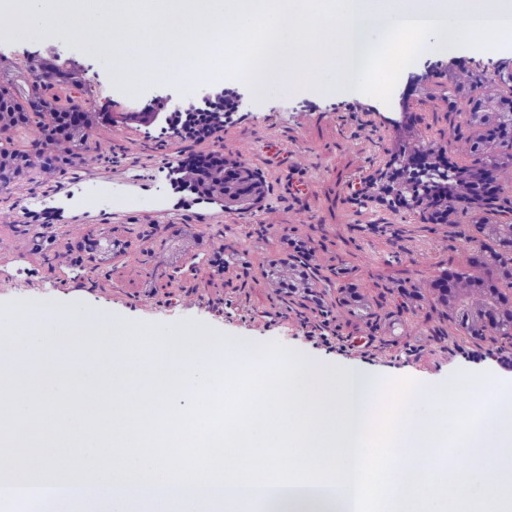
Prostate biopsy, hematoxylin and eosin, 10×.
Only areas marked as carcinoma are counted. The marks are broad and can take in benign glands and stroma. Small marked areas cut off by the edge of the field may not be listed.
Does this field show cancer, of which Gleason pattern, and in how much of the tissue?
Yes: prostatic adenocarcinoma, Gleason patterns 5 and 4.
Pattern 5 in about 40% and pattern 4 in about 5% of the tissue.